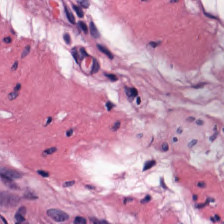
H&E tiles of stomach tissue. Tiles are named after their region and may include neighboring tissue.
Region of muscle.
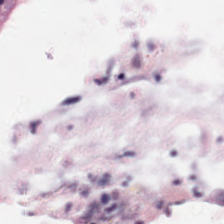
Region of mucus.